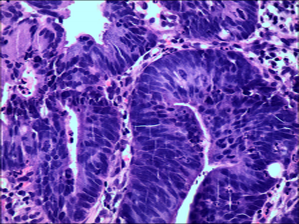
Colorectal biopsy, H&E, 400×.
The findings are those of colorectal adenocarcinoma.